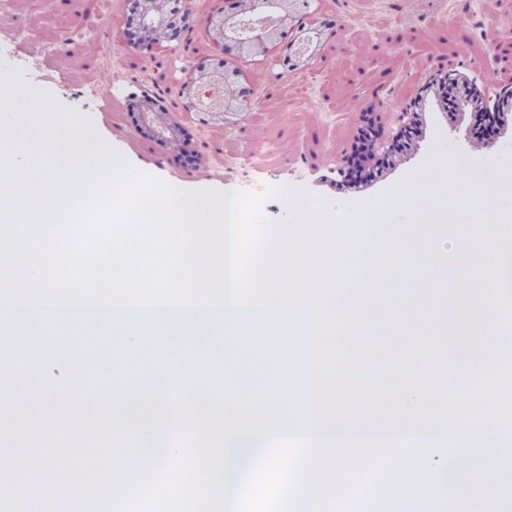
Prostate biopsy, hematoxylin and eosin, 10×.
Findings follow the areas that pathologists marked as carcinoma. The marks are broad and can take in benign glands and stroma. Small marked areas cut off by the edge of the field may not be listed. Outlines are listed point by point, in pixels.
Adenocarcinoma, Gleason pattern 3 in about 35% of the tissue.
Pattern 3:
119,118 155,166 190,179 205,175 213,139 271,102 265,73 279,69 285,81 311,76 335,57 345,30 327,18 326,0 229,0 206,28 194,30 183,0 125,0 114,24 117,45 164,68 125,88